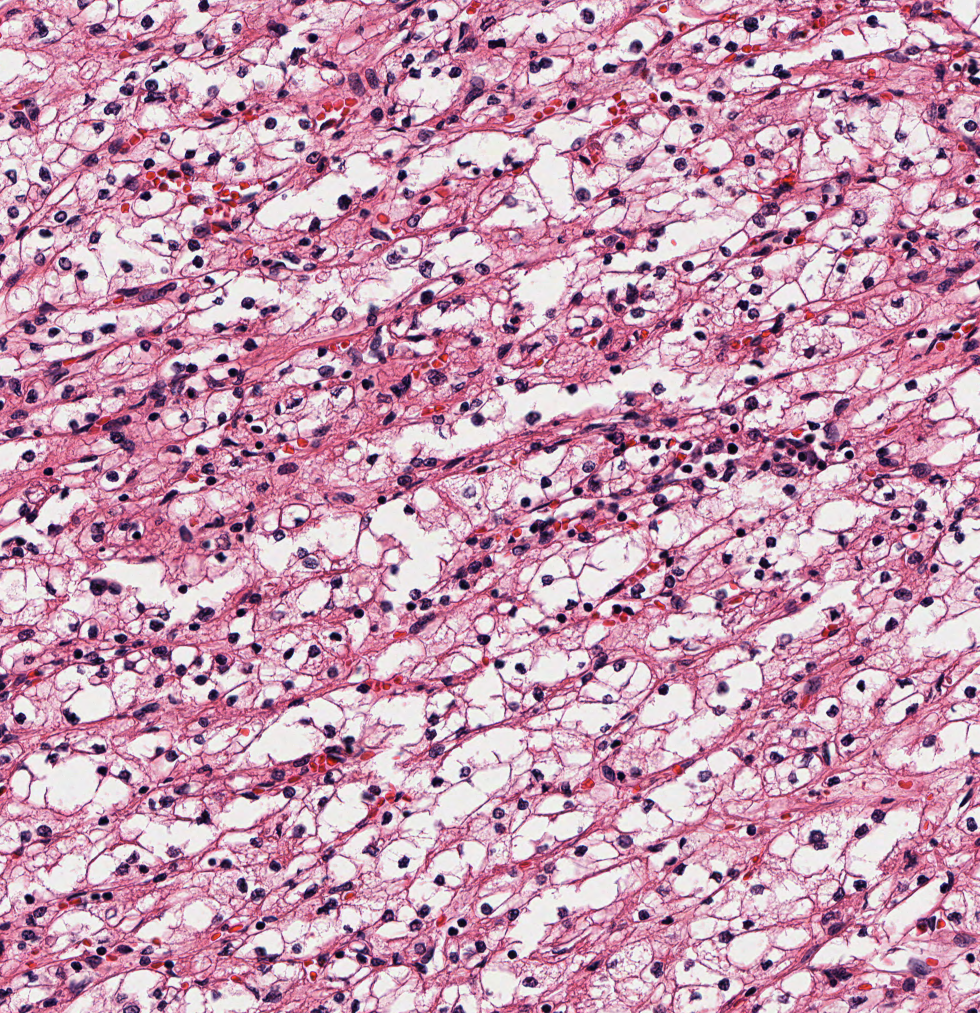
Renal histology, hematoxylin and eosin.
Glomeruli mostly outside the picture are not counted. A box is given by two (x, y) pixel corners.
No glomeruli in this field.